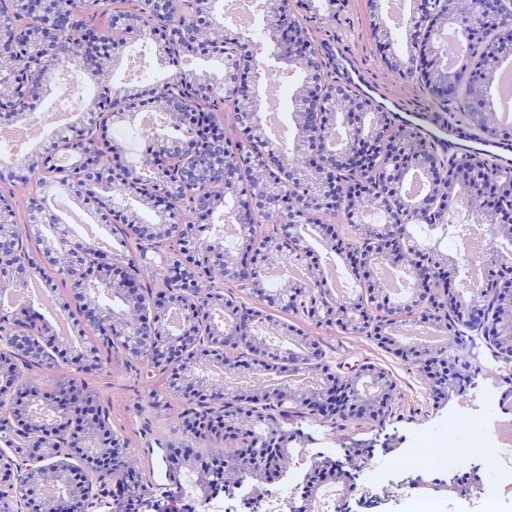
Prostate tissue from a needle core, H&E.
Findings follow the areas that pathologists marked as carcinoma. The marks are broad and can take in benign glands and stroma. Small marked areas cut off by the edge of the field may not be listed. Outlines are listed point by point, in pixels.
Diagnosis: prostatic adenocarcinoma
Gleason pattern 3: nearly all of the tissue
Pattern 3:
(0, 0) (0, 511) (486, 486) (478, 461) (364, 473) (476, 412) (481, 382) (511, 462) (511, 0)